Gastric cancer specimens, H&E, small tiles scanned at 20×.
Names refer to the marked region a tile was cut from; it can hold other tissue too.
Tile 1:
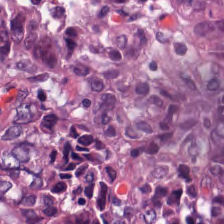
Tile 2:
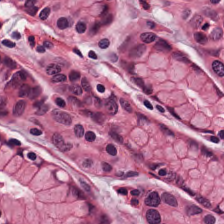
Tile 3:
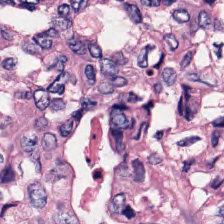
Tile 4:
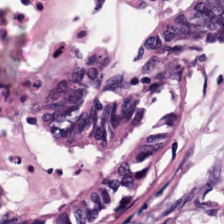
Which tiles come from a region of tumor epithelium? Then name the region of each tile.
Tiles 1, 3 and 4.
Tile 1: tumor epithelium.
Tile 2: normal mucosa.
Tile 3: tumor epithelium.
Tile 4: tumor epithelium.